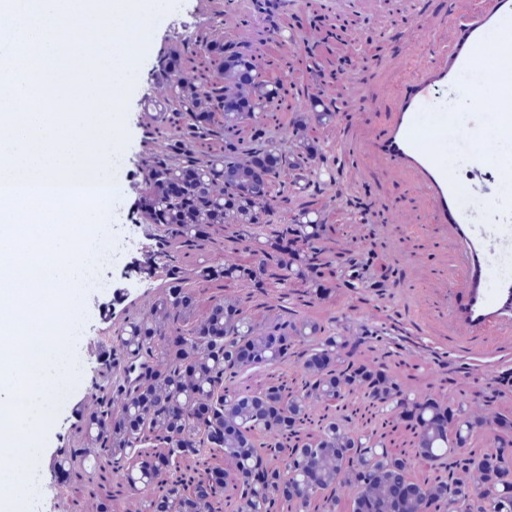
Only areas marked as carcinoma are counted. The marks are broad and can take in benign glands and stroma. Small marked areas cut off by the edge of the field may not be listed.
H&E section of a prostate core biopsy.
Prostatic adenocarcinoma, Gleason pattern 4 in about 35% of the tissue.
No cribriform glands.